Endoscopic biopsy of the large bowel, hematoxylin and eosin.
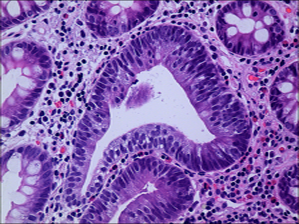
Impression: low-grade intraepithelial neoplasia.